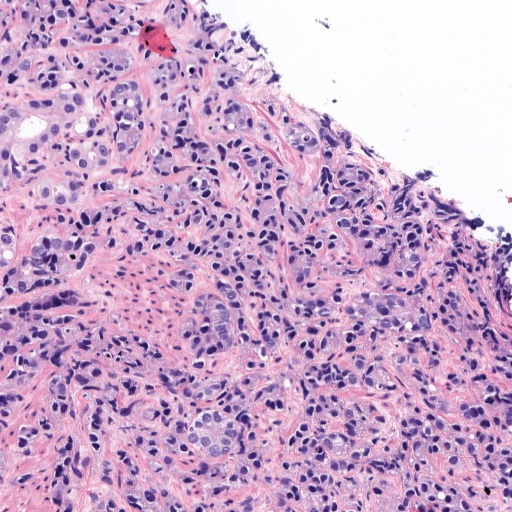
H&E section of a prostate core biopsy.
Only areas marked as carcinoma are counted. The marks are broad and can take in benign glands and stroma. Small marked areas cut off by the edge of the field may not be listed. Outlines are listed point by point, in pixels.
Prostatic adenocarcinoma, Gleason pattern 5 in about 75% of the tissue.
Pattern 5:
(504, 295) (280, 110) (177, 188) (103, 179) (0, 271) (0, 511) (511, 511)